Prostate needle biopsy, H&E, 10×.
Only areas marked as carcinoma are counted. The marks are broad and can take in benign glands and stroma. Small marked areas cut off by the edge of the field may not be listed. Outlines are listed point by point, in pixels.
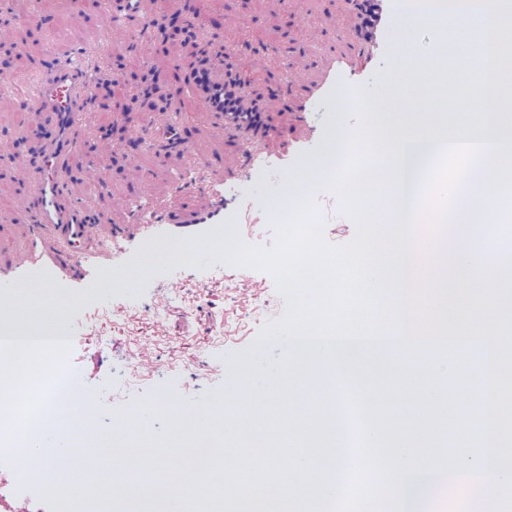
No carcinoma. Benign prostate.